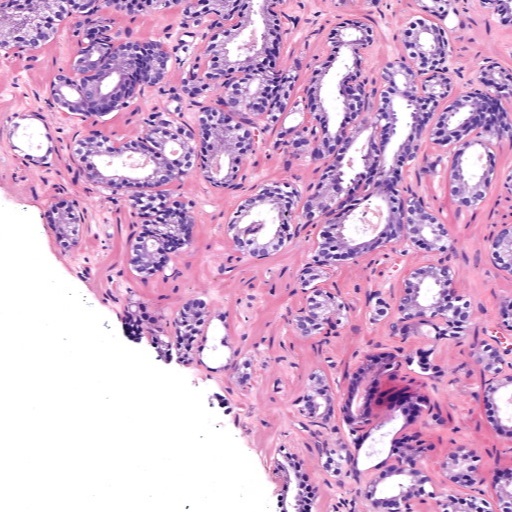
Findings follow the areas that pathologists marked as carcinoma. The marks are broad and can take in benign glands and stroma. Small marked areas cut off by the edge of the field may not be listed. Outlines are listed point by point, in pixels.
Prostate tissue from a needle core, H&E.
Diagnosis: adenocarcinoma of the prostate
Gleason pattern 3: about 35% of the tissue
Pattern 3:
377,30 365,20 348,17 326,32 328,50 312,66 304,88 306,111 322,133 309,158 294,165 265,160 258,131 217,105 203,104 196,113 199,147 178,131 146,124 130,107 129,98 136,84 160,84 167,77 169,46 164,39 149,36 124,39 115,46 106,34 114,29 104,20 86,27 73,71 56,75 36,110 25,109 0,86 0,150 5,146 34,165 72,169 88,185 103,189 164,188 197,164 208,185 220,191 236,189 237,199 224,219 236,253 247,263 266,263 287,250 305,228 359,196 381,166 381,147 365,112 368,104 359,81 364,61 359,49 375,41
420,13 400,27 399,47 416,69 436,68 453,79 450,97 428,128 431,143 452,159 450,211 440,217 423,196 408,193 407,238 418,257 395,309 400,322 447,317 436,353 447,376 442,407 449,431 396,468 389,463 365,482 364,496 389,511 438,495 440,464 453,448 468,443 480,448 491,468 499,511 511,511 511,421 503,418 503,408 511,407 511,371 492,382 469,361 467,349 477,335 511,332 511,162 498,156 499,150 511,152 511,117 503,103 511,98 511,66 495,56 473,62 448,40 434,17